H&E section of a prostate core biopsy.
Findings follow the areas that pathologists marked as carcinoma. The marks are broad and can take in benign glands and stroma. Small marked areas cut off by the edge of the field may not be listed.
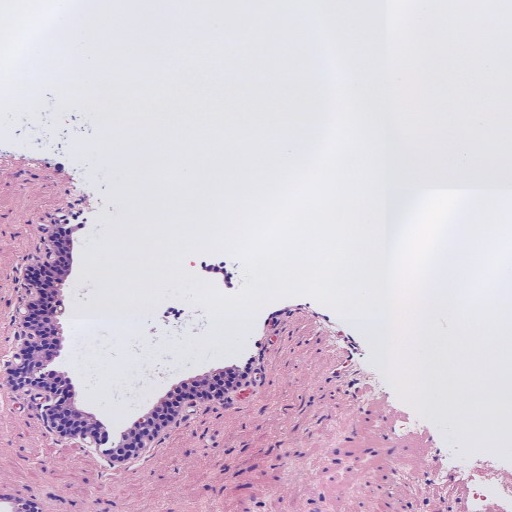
No carcinoma. Benign prostate.